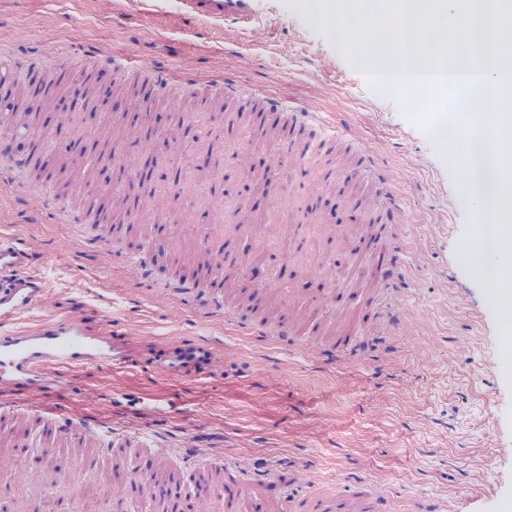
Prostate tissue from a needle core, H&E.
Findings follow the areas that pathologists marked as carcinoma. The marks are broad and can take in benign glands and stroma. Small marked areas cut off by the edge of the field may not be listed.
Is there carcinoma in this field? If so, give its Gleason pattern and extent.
Benign prostatic tissue; no carcinoma.